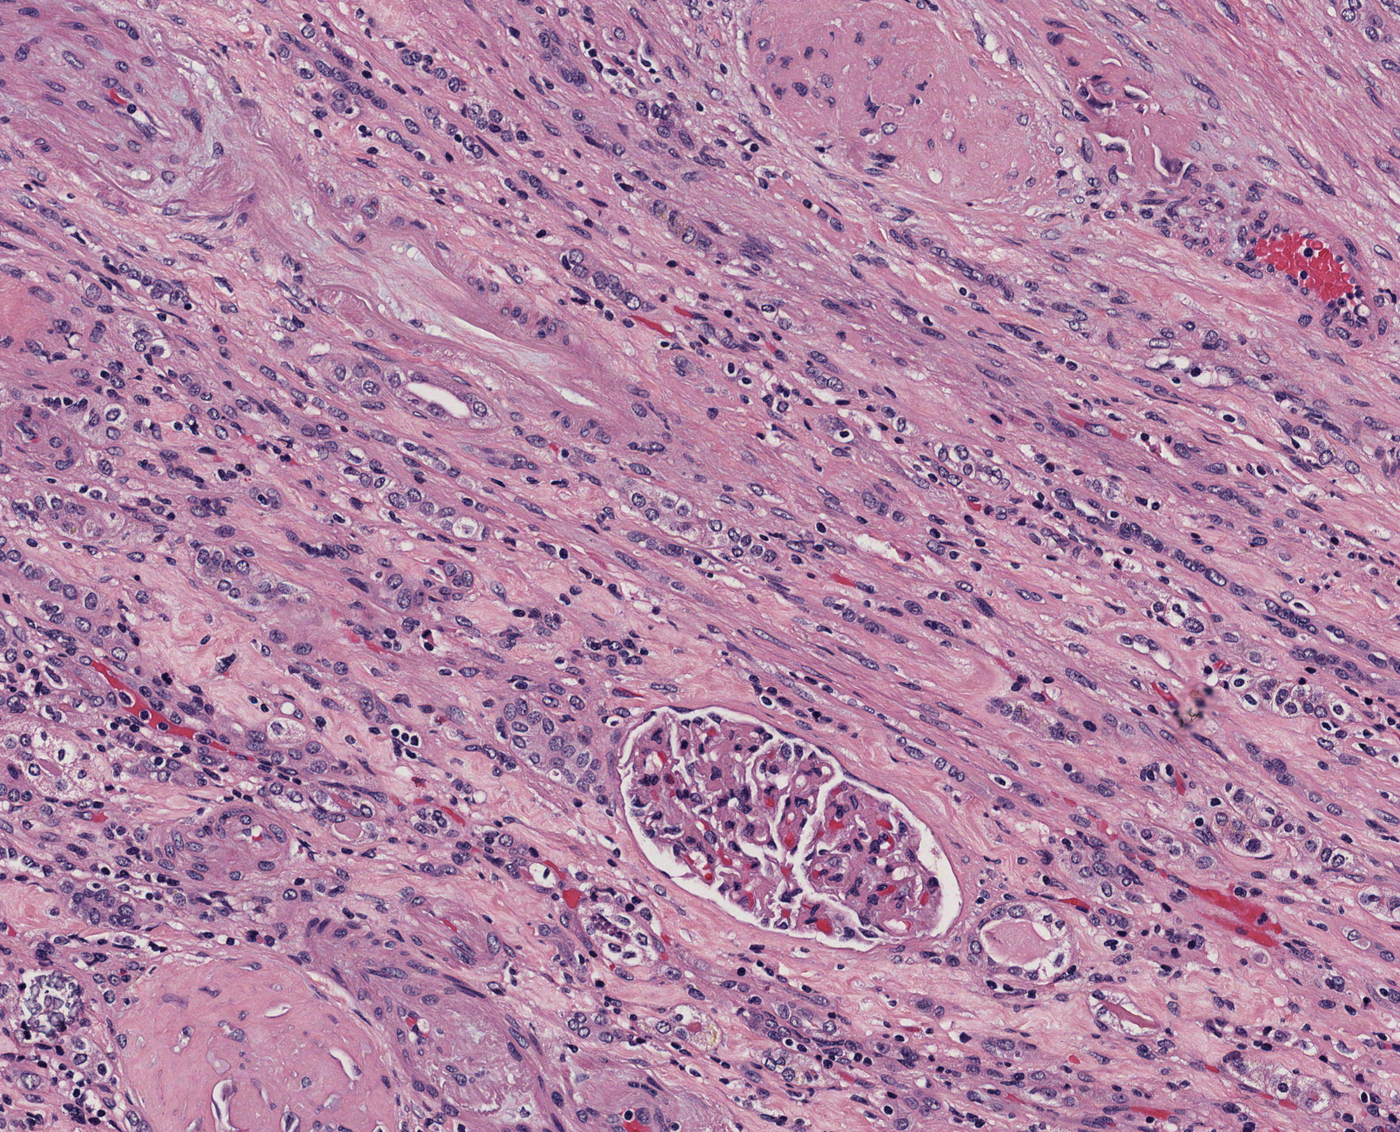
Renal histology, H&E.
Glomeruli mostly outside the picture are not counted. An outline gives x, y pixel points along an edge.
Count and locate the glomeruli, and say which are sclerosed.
2 glomeruli: 1 non-sclerosed and 1 sclerotic.
Sclerotic:
- 132,1004 129,1077 154,1131 400,1131 398,1075 362,1001 298,959 201,952 154,971 (cut by the edge)
Non-sclerosed:
- 620,739 612,776 630,842 681,895 754,934 897,959 961,929 969,899 935,827 799,729 721,703 665,703